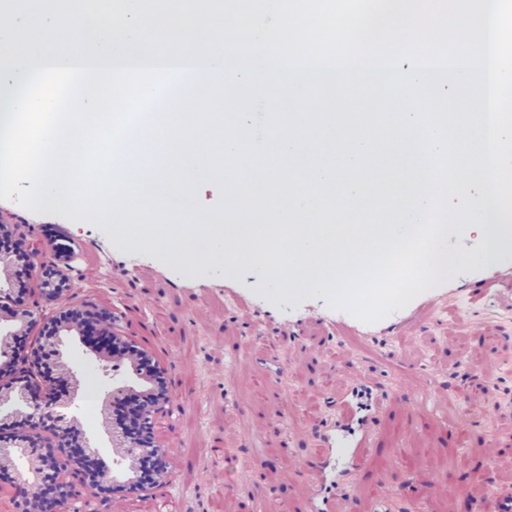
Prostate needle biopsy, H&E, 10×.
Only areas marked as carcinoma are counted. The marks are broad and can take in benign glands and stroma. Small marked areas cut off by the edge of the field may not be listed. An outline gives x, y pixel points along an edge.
Benign prostatic tissue; no carcinoma.